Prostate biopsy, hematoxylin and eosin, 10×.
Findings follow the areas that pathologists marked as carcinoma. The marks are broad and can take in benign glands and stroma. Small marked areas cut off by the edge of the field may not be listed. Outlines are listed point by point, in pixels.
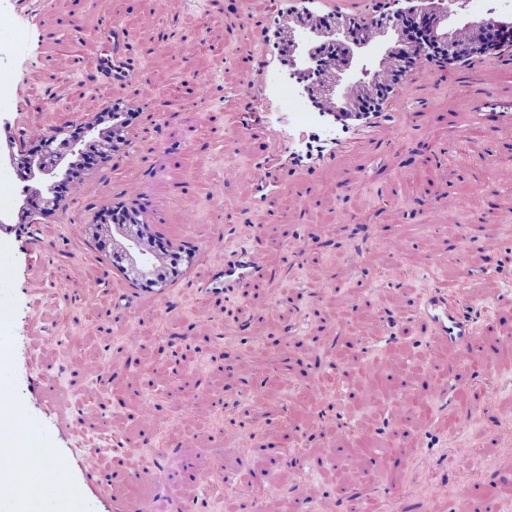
Benign prostatic tissue; no carcinoma.